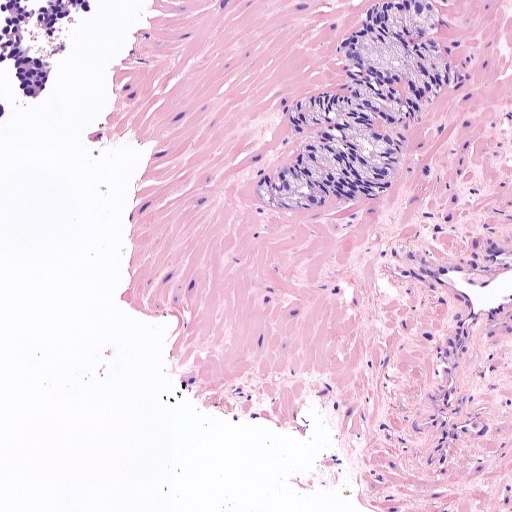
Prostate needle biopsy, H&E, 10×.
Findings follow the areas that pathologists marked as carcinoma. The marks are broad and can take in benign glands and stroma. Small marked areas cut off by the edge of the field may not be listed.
Adenocarcinoma of the prostate, Gleason pattern 4 in about 15% of the tissue.